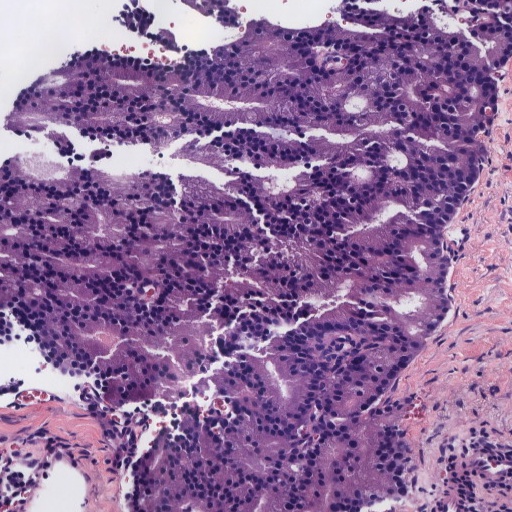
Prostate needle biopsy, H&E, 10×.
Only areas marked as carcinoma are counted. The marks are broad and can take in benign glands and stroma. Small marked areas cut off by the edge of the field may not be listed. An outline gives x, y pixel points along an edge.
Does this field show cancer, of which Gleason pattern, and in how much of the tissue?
Yes: adenocarcinoma of the prostate, Gleason pattern 4.
Pattern 4 in about 75% of the tissue.
There is a cribriform component.
Pattern 4:
511,0 355,0 316,30 252,26 206,57 60,66 14,103 230,180 46,158 0,171 0,333 17,326 106,407 157,413 131,511 404,498 408,434 375,397 443,319 452,233 511,67